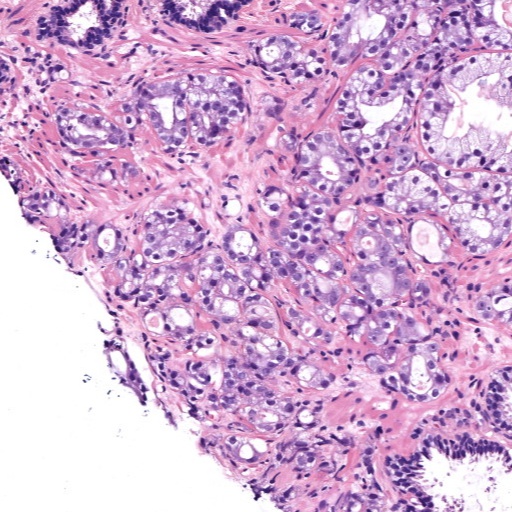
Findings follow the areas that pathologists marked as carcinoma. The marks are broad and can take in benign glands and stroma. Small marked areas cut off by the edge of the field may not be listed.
Prostate biopsy, hematoxylin and eosin, 10×.
Adenocarcinoma, Gleason pattern 4 in about 55% and pattern 3 in under 5% of the tissue.